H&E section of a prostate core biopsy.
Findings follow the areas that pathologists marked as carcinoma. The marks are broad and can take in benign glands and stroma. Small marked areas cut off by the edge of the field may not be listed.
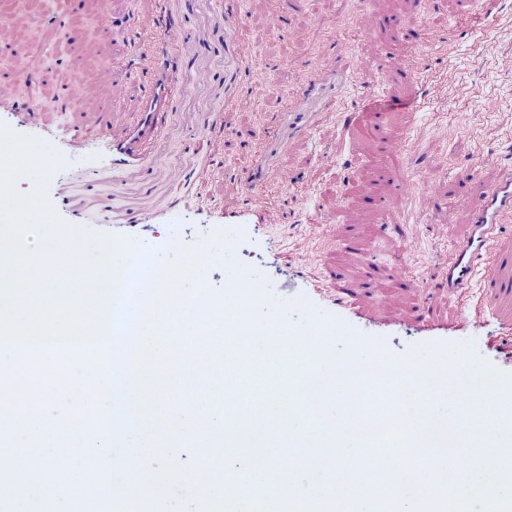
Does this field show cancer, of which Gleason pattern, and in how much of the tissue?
Benign prostatic tissue; no carcinoma.